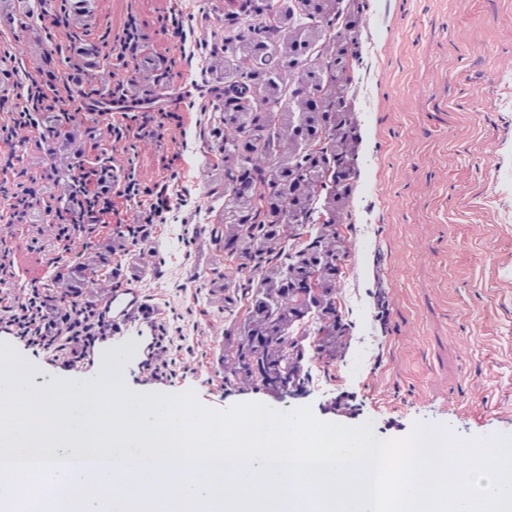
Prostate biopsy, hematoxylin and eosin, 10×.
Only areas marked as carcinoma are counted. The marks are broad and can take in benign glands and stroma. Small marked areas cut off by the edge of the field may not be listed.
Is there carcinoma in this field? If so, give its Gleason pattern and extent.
Yes: prostatic adenocarcinoma, Gleason pattern 5.
Pattern 5 in about 60% of the tissue.